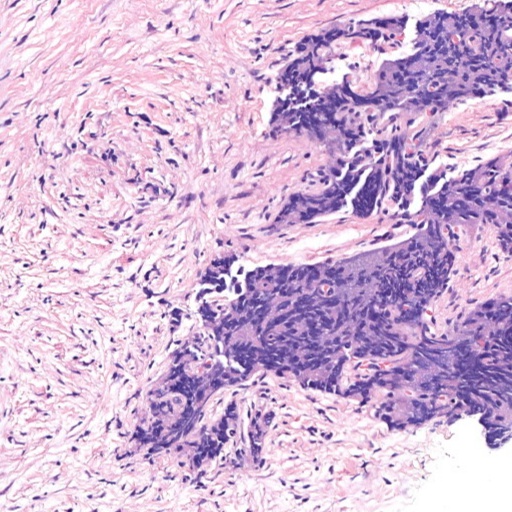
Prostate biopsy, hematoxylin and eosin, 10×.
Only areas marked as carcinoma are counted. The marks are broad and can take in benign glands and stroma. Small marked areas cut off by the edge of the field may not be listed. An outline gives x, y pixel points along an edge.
Adenocarcinoma of the prostate, Gleason pattern 5 in about 40% of the tissue.
Pattern 5:
(511, 4) (455, 2) (406, 16) (343, 19) (314, 31) (306, 49) (281, 66) (273, 80) (274, 105) (264, 119) (267, 132) (309, 131) (336, 156) (319, 190) (285, 197) (261, 231) (285, 235) (339, 213) (353, 222) (372, 214) (386, 229) (416, 231) (401, 243) (335, 263) (267, 263) (236, 286) (230, 272) (240, 257) (237, 248) (213, 259) (202, 272) (207, 284) (166, 312) (166, 366) (151, 379) (149, 416) (128, 433) (132, 445) (146, 450) (146, 461) (171, 455) (197, 484) (216, 464) (220, 448) (236, 444) (262, 474) (275, 426) (272, 412) (247, 420) (246, 448) (236, 395) (214, 416) (202, 444) (195, 430) (205, 402) (265, 370) (369, 407) (385, 431) (432, 416) (474, 415) (496, 452) (508, 443) (511, 296) (486, 302) (445, 340) (431, 335) (426, 313) (446, 285) (453, 257) (447, 231) (465, 233) (473, 248) (485, 231) (501, 262) (511, 266) (511, 150) (408, 216) (425, 161) (405, 159) (402, 148) (416, 121) (511, 93)